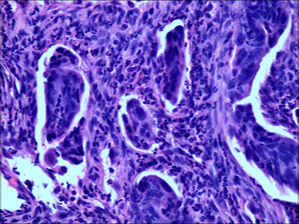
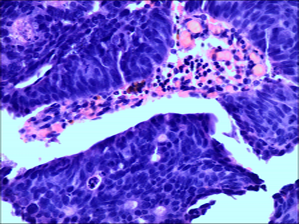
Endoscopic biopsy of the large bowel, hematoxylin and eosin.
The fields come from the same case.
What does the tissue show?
Colorectal adenocarcinoma.